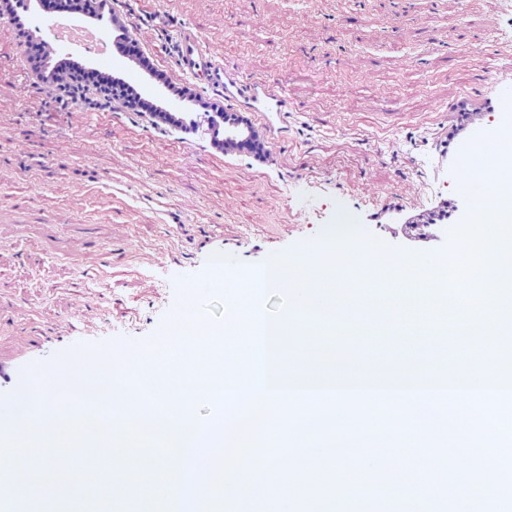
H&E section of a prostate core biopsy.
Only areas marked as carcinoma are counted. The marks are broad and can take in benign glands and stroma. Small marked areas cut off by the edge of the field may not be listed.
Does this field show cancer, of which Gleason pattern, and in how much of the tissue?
Benign prostatic tissue; no carcinoma.